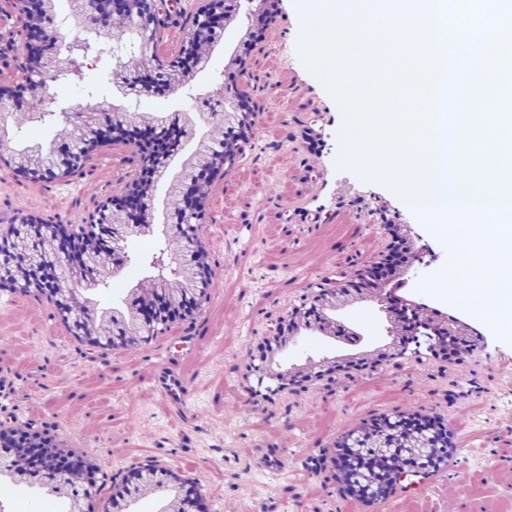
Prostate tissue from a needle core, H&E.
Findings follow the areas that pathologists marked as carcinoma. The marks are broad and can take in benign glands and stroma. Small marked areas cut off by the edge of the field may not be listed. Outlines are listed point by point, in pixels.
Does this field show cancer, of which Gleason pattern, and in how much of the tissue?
Benign prostatic tissue; no carcinoma.